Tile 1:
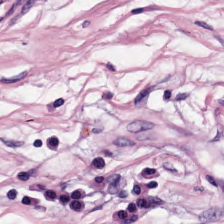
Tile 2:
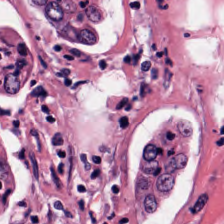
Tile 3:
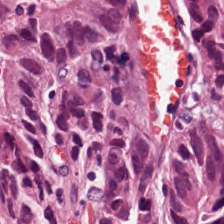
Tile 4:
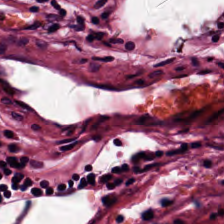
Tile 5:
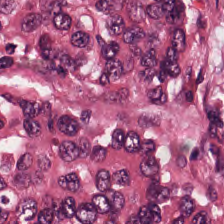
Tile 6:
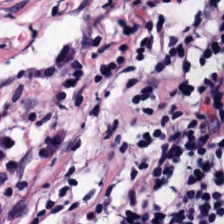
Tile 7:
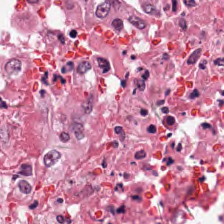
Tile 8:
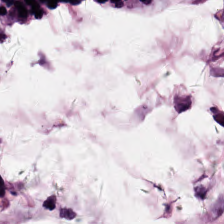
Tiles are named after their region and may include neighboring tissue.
Gastric cancer specimens, H&E, small tiles scanned at 20×.
Tile 1: stroma.
Tile 2: tumor epithelium.
Tile 3: tumor epithelium.
Tile 4: normal gastric mucosa.
Tile 5: tumor epithelium.
Tile 6: lymphocyte aggregate.
Tile 7: debris.
Tile 8: mucin.